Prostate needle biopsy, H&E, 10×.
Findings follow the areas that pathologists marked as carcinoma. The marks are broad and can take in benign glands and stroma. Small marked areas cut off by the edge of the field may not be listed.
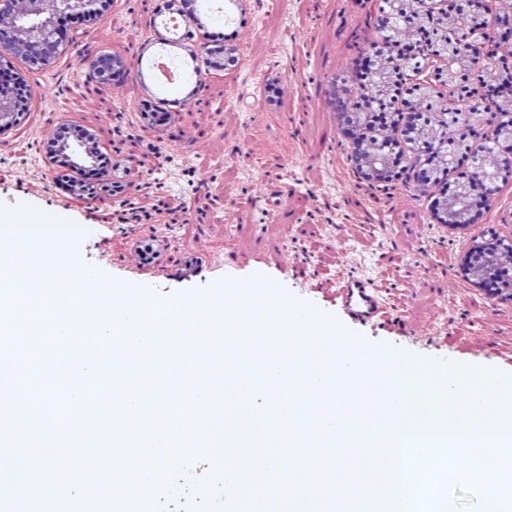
Diagnosis: adenocarcinoma of the prostate
Gleason pattern 3: about 20% of the tissue
Gleason pattern 4: about 10% of the tissue